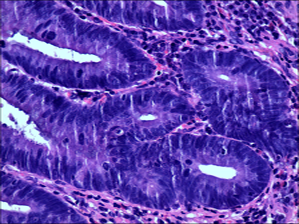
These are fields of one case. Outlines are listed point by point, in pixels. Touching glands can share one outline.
Colorectal biopsy, H&E, 400×.
Glands in the picture above:
(0, 0) (0, 55) (31, 75) (89, 91) (127, 87) (154, 75) (153, 64) (127, 37) (84, 22) (54, 0)
(0, 66) (0, 97) (26, 113) (50, 145) (0, 122) (0, 164) (82, 190) (118, 192) (151, 208) (181, 203) (234, 210) (267, 183) (269, 167) (248, 147) (171, 131) (195, 112) (184, 97) (148, 86) (88, 109)
(0, 171) (0, 200) (31, 208) (27, 214) (0, 209) (0, 223) (87, 223) (82, 216) (37, 184)
(72, 0) (110, 21) (162, 31) (199, 29) (202, 0) (164, 0) (165, 6) (152, 0)
(183, 48) (188, 51) (181, 59) (182, 76) (201, 91) (211, 128) (282, 156) (298, 154) (298, 124) (287, 117) (290, 88) (278, 74) (235, 50)
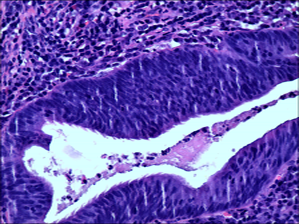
Glands in the picture above:
(298, 27) (238, 29) (224, 52) (143, 52) (106, 75) (55, 85) (0, 117) (0, 223) (44, 223) (52, 186) (32, 175) (22, 157) (32, 145) (48, 148) (51, 137) (40, 129) (45, 121) (141, 139) (193, 116) (229, 111) (298, 77)
(298, 118) (241, 148) (198, 188) (174, 174) (150, 175) (111, 187) (58, 223) (148, 223) (243, 207) (298, 147)
The findings are those of high-grade dysplasia (intraepithelial neoplasia).